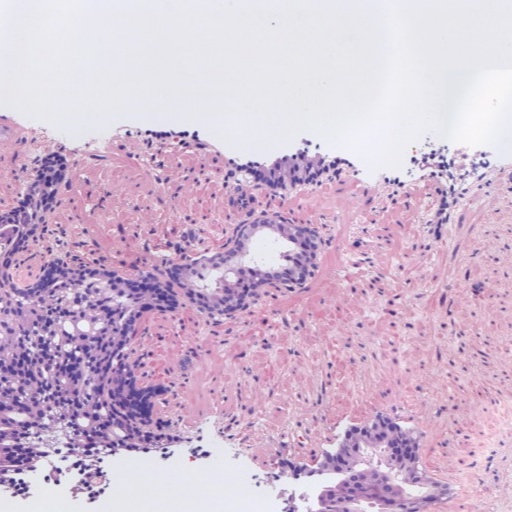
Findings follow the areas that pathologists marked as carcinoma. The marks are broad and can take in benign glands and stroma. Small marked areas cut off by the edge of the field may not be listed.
Prostate tissue from a needle core, H&E.
Prostatic adenocarcinoma, Gleason pattern 4 in about 25% of the tissue.
Cribriform glands are present.